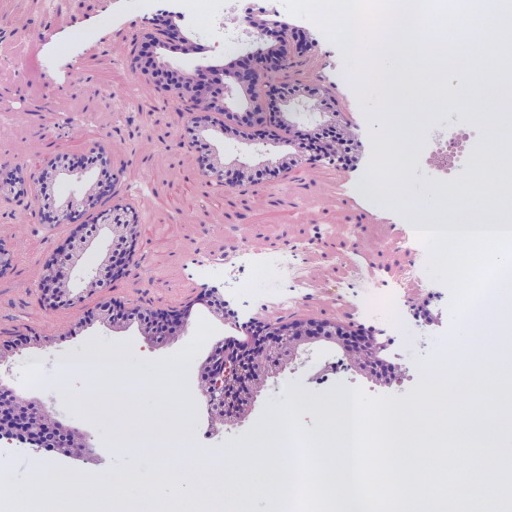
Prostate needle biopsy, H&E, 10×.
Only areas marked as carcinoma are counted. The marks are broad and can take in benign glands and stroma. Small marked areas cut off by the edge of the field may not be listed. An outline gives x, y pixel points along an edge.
Benign prostatic tissue; no carcinoma.